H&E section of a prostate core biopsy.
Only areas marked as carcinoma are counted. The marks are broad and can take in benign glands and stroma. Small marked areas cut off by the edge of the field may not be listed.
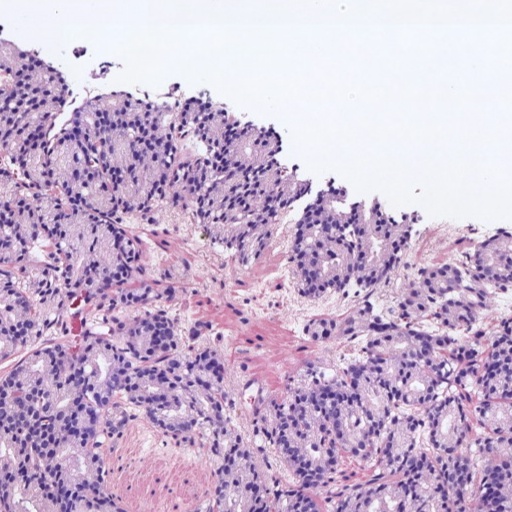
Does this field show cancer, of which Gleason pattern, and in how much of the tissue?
Yes: prostatic adenocarcinoma, Gleason pattern 4.
Pattern 4 in nearly all of the tissue.